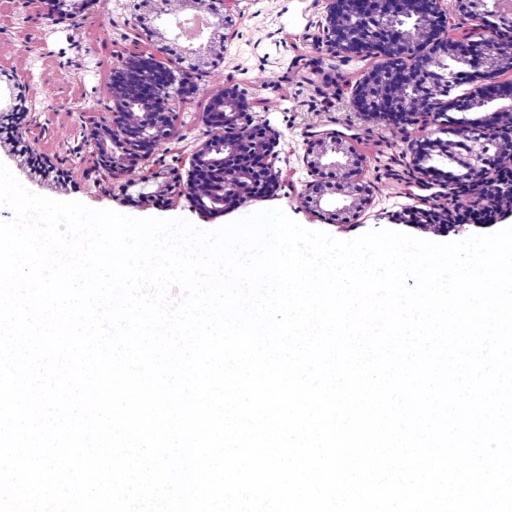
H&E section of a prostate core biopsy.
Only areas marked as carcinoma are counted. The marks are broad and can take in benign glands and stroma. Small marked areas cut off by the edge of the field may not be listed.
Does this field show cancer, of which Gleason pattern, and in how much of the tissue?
Yes: adenocarcinoma of the prostate, Gleason patterns 4 and 3.
Pattern 4 in about 15% and pattern 3 in about 10% of the tissue.
There is a cribriform component.